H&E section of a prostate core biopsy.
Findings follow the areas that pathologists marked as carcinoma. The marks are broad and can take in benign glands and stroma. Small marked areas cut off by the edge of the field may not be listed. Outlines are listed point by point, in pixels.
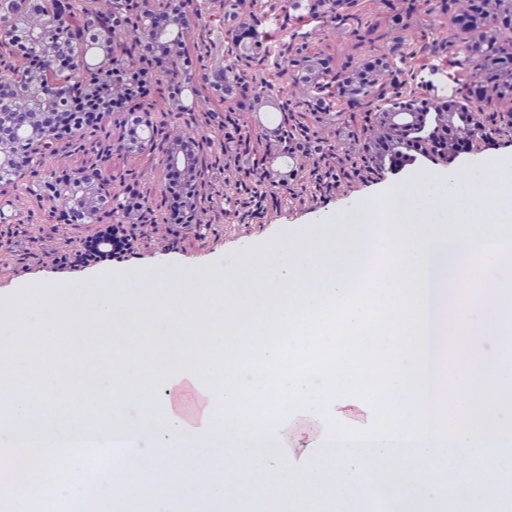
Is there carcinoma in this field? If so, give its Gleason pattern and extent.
Yes: adenocarcinoma, Gleason pattern 4.
Pattern 4 in nearly all of the tissue.
No cribriform glands.
Pattern 4:
(0, 282) (195, 247) (511, 131) (511, 0) (0, 0)